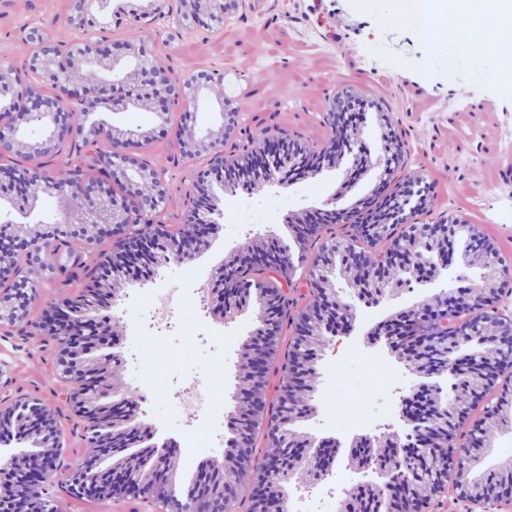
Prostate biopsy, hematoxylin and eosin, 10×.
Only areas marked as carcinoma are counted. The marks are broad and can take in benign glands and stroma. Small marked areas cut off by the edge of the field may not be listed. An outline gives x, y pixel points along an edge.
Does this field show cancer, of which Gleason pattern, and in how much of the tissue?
Yes: prostatic adenocarcinoma, Gleason pattern 3.
Pattern 3 in about 20% of the tissue.
Pattern 3:
172,0 92,0 79,37 0,62 0,293 38,257 167,213 251,119 232,74 171,60 151,38